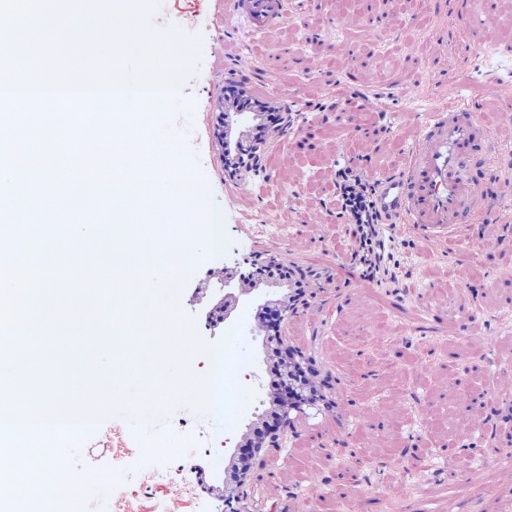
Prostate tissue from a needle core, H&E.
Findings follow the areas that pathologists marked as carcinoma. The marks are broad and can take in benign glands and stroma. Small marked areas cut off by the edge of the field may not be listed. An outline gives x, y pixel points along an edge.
No carcinoma. Benign prostate.